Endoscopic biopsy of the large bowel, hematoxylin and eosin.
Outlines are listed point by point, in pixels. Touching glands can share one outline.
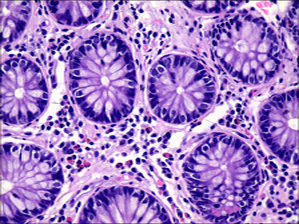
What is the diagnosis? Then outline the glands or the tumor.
Bland colorectal crypts without dysplasia.
Glands:
(29, 0) (0, 0) (0, 44) (5, 44) (15, 38) (23, 28) (31, 9)
(10, 58) (0, 63) (0, 119) (28, 123) (44, 108) (47, 89) (34, 63) (24, 57)
(0, 145) (0, 223) (23, 223) (52, 204) (62, 174) (47, 150) (33, 144)
(47, 0) (50, 9) (62, 24) (83, 25) (104, 7) (104, 0)
(95, 33) (69, 55) (70, 90) (88, 119) (109, 123) (130, 112) (135, 73) (126, 43) (114, 35)
(79, 218) (79, 223) (170, 223) (165, 210) (151, 195) (126, 186) (94, 193)
(165, 55) (151, 67) (148, 100) (154, 112) (166, 121) (192, 121) (215, 101) (214, 79) (194, 58)
(207, 134) (183, 164) (190, 200) (213, 223) (240, 223) (259, 184) (257, 163) (241, 140) (224, 133)
(213, 30) (212, 51) (232, 75) (243, 81) (268, 80) (278, 70) (281, 56) (277, 36) (262, 17) (238, 14)
(272, 95) (262, 103) (259, 115) (262, 139) (280, 158) (298, 164) (298, 89)